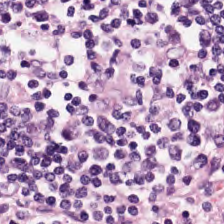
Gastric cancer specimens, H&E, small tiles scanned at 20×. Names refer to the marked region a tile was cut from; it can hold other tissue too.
Lymphocyte aggregate.
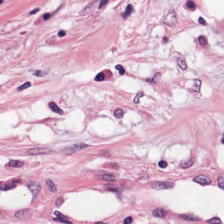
Stroma.
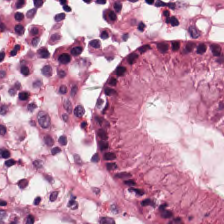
Normal gastric mucosa.
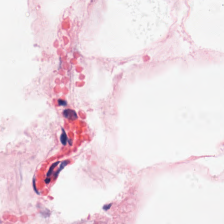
Adipose tissue.
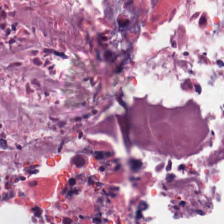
Debris.
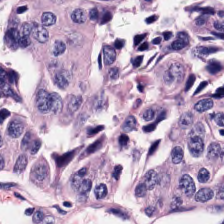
Tumor epithelium.
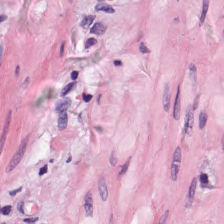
Smooth muscle.
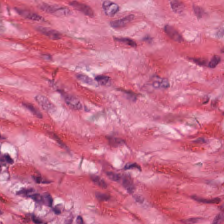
Smooth muscle.